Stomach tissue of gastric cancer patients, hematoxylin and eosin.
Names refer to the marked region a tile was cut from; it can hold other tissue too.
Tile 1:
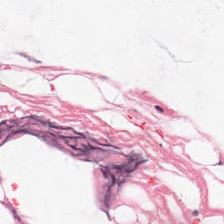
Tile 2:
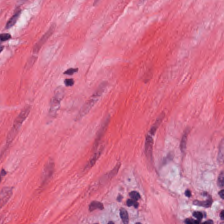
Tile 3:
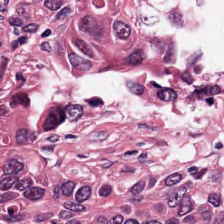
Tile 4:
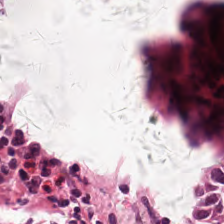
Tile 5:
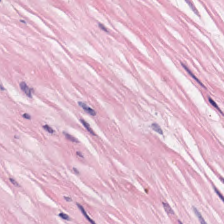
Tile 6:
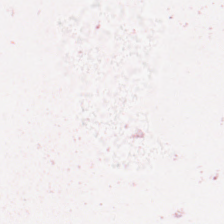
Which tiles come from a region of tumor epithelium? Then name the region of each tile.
Tile 3.
Tile 1: adipose tissue.
Tile 2: smooth muscle.
Tile 3: tumor epithelium.
Tile 4: debris.
Tile 5: smooth muscle.
Tile 6: mucin.